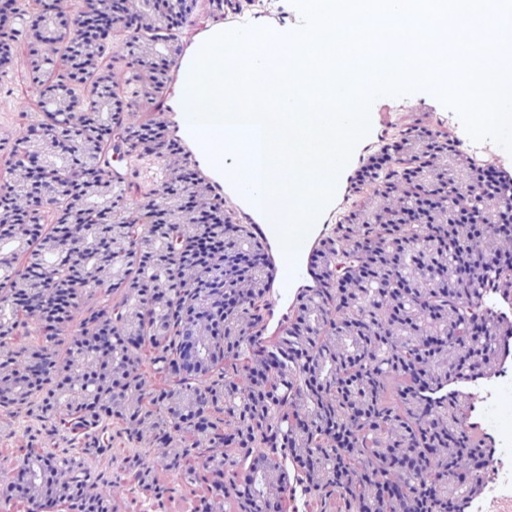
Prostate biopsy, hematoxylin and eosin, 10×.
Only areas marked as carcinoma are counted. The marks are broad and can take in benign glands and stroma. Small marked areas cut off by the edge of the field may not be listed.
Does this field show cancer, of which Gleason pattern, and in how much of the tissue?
Yes: adenocarcinoma, Gleason pattern 4.
Pattern 4 in nearly all of the tissue.
No cribriform glands.